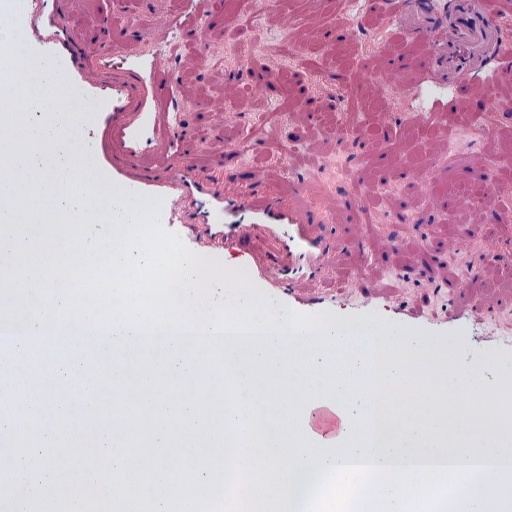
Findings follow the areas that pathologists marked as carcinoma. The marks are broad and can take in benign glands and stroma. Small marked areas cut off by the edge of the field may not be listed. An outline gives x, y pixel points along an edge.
Prostate needle biopsy, H&E, 10×.
No carcinoma. Benign prostate.